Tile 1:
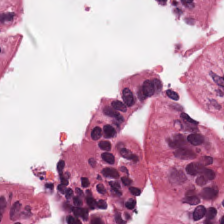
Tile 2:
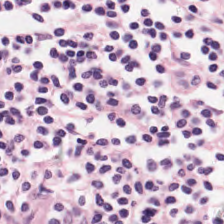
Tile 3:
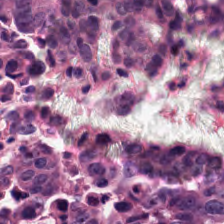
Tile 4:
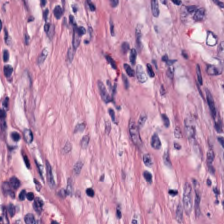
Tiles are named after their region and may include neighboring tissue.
Gastric cancer specimens, H&E, small tiles scanned at 20×.
Tile 1: tumor epithelium.
Tile 2: lymphocyte aggregate.
Tile 3: tumor epithelium.
Tile 4: stroma.